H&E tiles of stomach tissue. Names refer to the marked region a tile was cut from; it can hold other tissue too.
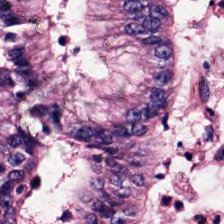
Tissue type: tumor epithelium.